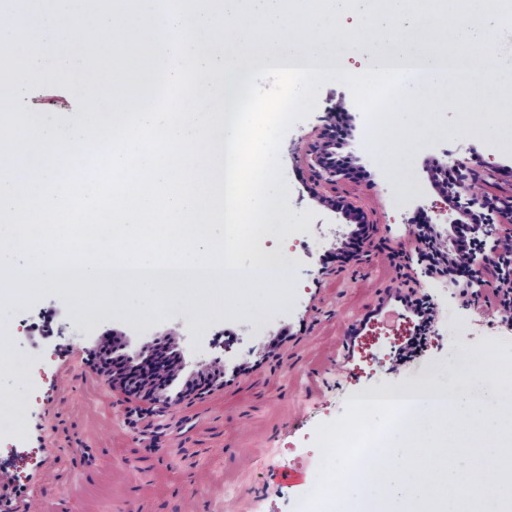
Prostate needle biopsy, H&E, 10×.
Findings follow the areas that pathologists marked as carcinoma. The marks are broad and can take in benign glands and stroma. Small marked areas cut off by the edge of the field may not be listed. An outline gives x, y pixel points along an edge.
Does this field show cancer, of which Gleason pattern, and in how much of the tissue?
Benign prostatic tissue; no carcinoma.